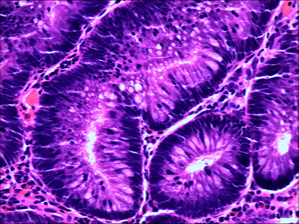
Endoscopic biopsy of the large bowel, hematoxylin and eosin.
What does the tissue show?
Low-grade dysplasia (intraepithelial neoplasia).